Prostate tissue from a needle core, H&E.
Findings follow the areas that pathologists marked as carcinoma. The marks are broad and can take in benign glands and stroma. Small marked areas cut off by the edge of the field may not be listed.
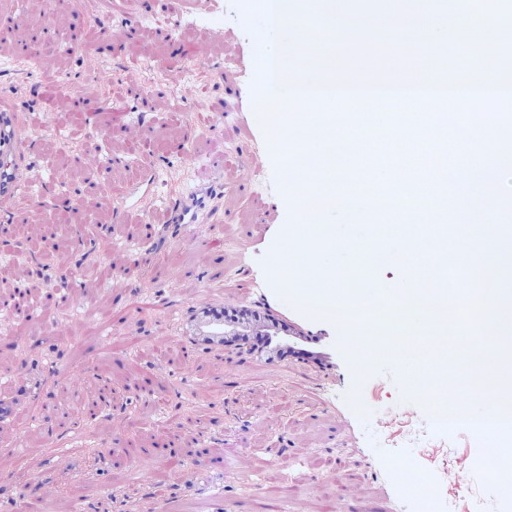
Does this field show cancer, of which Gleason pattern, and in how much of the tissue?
Benign prostatic tissue; no carcinoma.